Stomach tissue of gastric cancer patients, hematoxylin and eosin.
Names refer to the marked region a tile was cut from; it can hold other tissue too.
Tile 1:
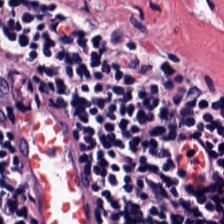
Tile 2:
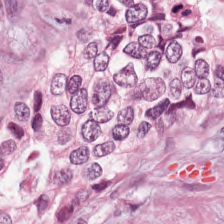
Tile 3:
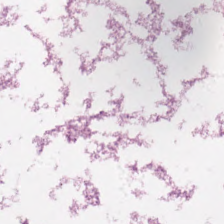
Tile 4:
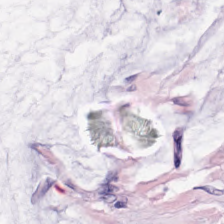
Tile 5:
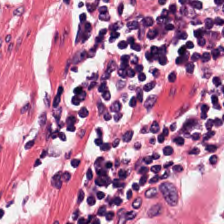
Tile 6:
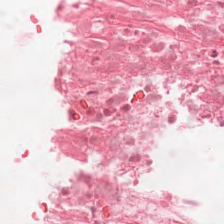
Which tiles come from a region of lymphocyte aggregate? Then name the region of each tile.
Tiles 1 and 5.
Tile 1: lymphocyte aggregate.
Tile 2: tumor epithelium.
Tile 3: mucus.
Tile 4: mucus.
Tile 5: lymphocyte aggregate.
Tile 6: debris.